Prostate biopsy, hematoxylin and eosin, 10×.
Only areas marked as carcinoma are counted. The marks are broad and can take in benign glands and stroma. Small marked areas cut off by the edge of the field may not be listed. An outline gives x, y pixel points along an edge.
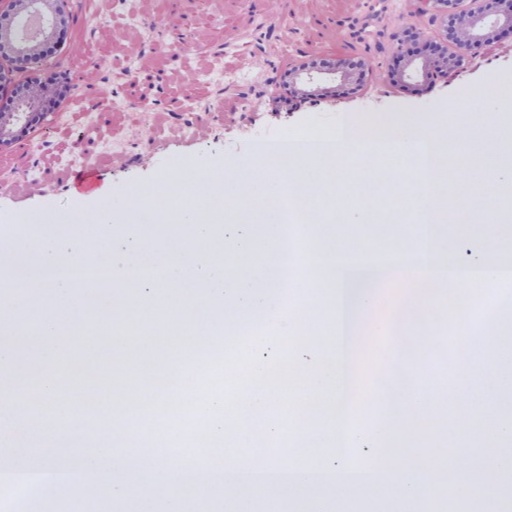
Adenocarcinoma of the prostate, Gleason pattern 3 in about 20% of the tissue.
Pattern 3:
511,0 416,0 417,21 396,38 344,58 280,66 247,86 258,121 283,121 356,103 371,84 389,100 427,98 461,78 456,61 476,61 509,43